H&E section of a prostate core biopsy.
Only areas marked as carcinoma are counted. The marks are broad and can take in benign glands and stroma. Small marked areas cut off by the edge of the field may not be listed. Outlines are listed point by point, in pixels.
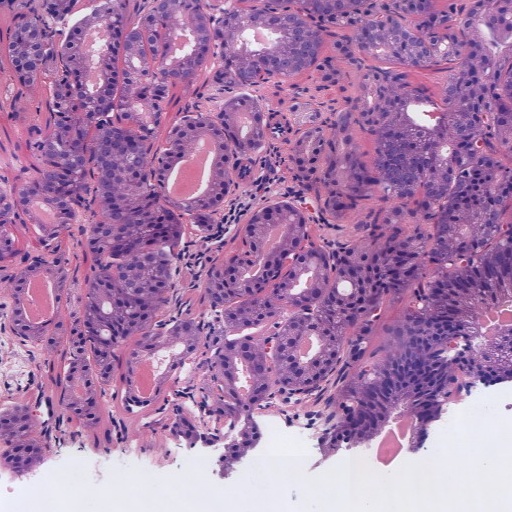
Adenocarcinoma of the prostate, Gleason pattern 3 in nearly all of the tissue.
Pattern 3:
0,0 0,444 351,404 418,354 468,387 511,371 511,0